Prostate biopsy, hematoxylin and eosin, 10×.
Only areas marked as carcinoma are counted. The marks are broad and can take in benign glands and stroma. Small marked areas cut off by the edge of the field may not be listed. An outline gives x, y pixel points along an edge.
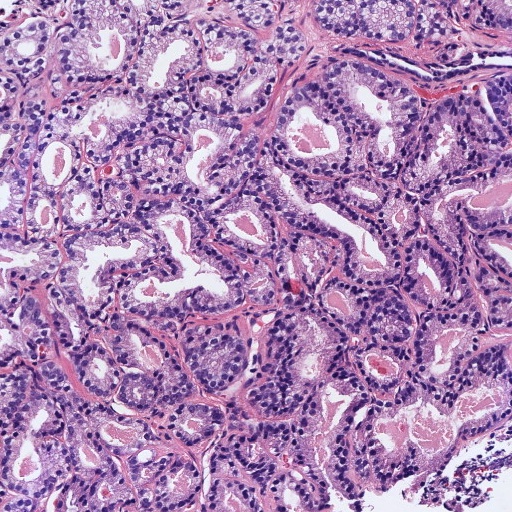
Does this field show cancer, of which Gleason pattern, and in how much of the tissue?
Yes: prostatic adenocarcinoma, Gleason pattern 3.
Pattern 3 in nearly all of the tissue.
Pattern 3:
0,4 0,511 493,495 511,0